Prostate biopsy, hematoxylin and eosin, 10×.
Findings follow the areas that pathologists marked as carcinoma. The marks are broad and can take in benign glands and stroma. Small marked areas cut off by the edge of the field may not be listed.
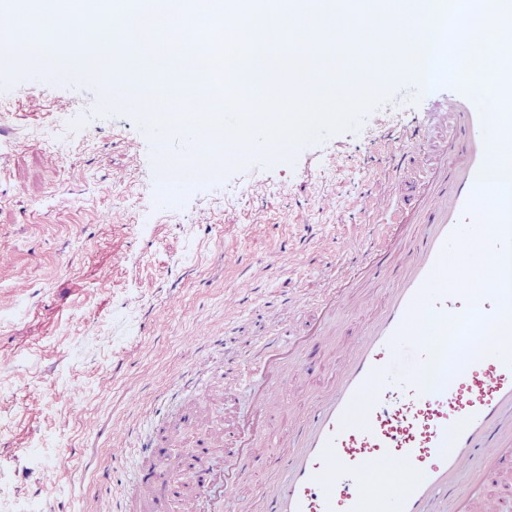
No carcinoma. Benign prostate.